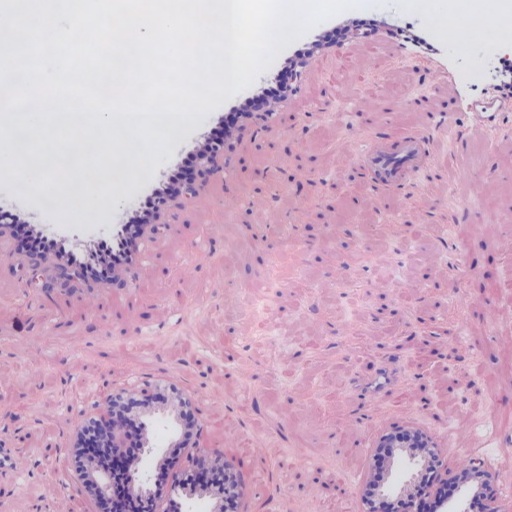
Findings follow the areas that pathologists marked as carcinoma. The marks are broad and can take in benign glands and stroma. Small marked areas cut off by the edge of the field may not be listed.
Prostate needle biopsy, H&E, 10×.
No carcinoma. Benign prostate.